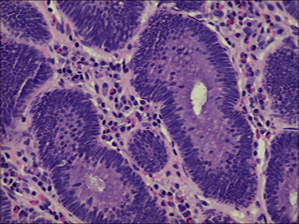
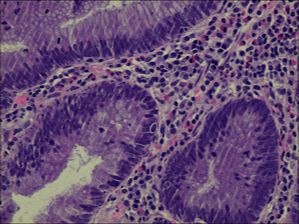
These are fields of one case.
Colorectal biopsy, H&E, 400×.
Impression: low-grade intraepithelial neoplasia.